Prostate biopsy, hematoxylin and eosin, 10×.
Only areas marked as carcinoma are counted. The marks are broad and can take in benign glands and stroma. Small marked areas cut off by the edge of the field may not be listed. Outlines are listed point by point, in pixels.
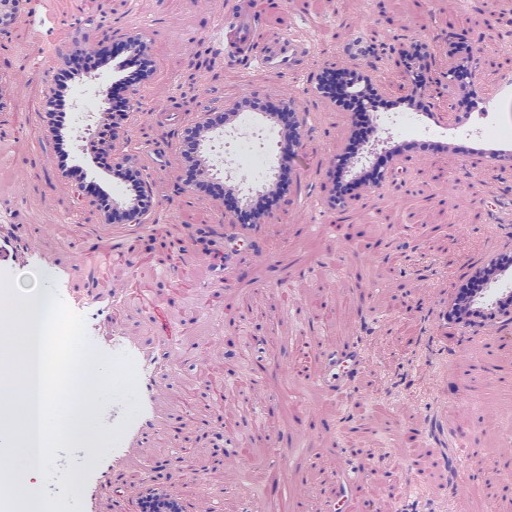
Benign prostatic tissue; no carcinoma.